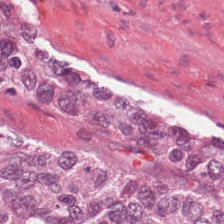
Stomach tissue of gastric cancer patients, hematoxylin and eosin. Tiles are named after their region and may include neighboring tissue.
Tumor epithelium.
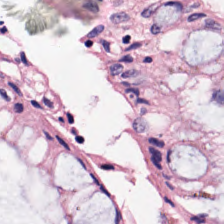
Normal gastric mucosa.
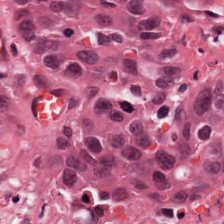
Tumor epithelium.
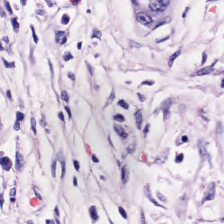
Stroma.
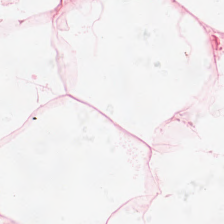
Adipose tissue.
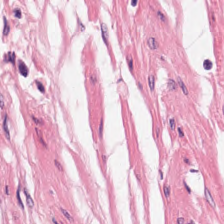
Smooth muscle.
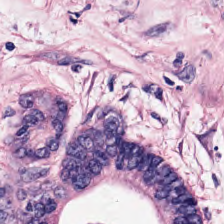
Tumor epithelium.
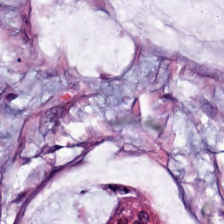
Mucin.